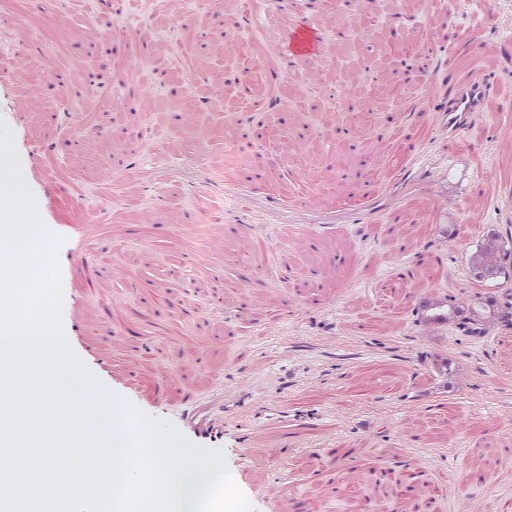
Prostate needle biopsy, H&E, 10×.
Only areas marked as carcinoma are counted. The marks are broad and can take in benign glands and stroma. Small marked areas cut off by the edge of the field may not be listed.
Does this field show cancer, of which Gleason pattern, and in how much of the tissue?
Yes: adenocarcinoma, Gleason pattern 4.
Pattern 4 in under 5% of the tissue.